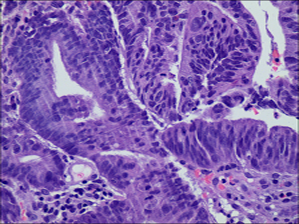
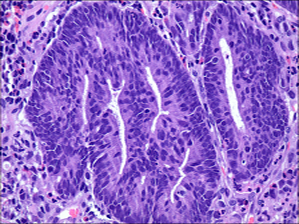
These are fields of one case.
H&E section of a colorectal biopsy at high power.
Impression: colorectal adenocarcinoma.